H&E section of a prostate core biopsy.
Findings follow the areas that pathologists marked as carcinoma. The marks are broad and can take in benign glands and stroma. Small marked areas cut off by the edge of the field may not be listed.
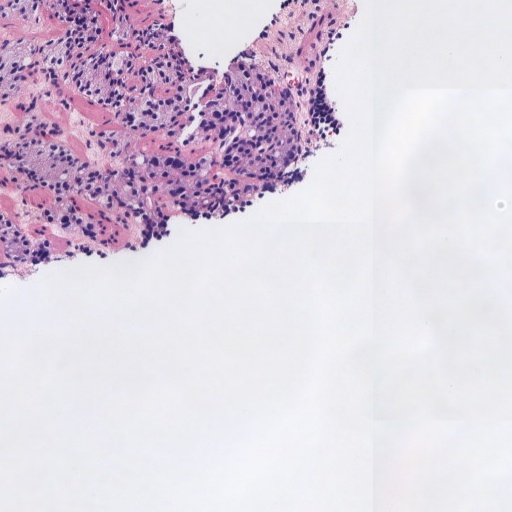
Prostatic adenocarcinoma, Gleason pattern 4 in about 80% of the tissue.